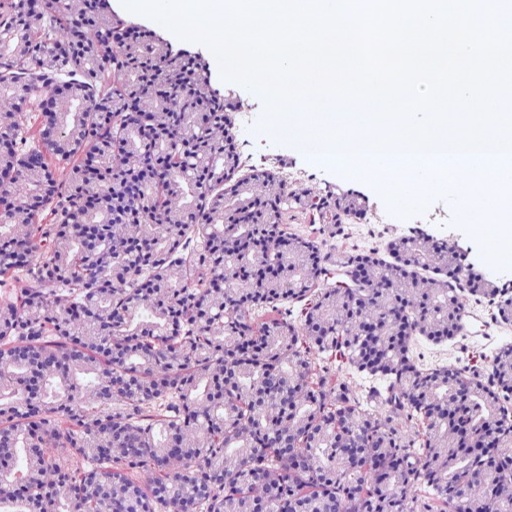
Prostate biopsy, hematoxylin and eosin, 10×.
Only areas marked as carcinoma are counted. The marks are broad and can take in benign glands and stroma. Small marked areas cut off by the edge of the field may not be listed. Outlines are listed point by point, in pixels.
Diagnosis: adenocarcinoma
Gleason pattern 4: nearly all of the tissue
No cribriform glands.
Pattern 4:
(0, 68) (0, 511) (511, 511) (509, 288) (239, 137) (259, 105) (103, 1)